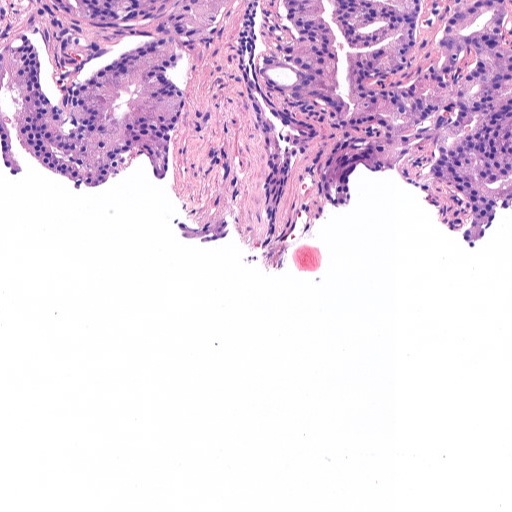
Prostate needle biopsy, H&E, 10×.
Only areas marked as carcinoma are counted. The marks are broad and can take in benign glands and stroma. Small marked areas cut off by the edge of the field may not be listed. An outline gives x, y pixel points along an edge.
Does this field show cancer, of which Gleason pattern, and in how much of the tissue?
Yes: adenocarcinoma of the prostate, Gleason pattern 4.
Pattern 4 in about 65% of the tissue.
Pattern 4:
0,117 60,157 161,157 198,47 231,0 0,0
282,0 289,40 256,57 251,80 327,144 334,202 351,202 353,165 369,154 475,208 511,207 511,0